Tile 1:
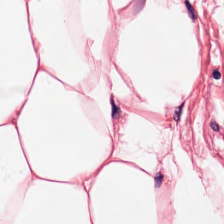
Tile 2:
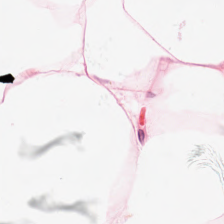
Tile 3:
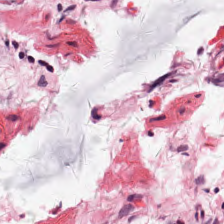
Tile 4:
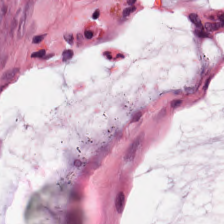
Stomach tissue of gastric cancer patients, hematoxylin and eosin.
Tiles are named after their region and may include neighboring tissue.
Tile 1: adipose tissue.
Tile 2: adipose tissue.
Tile 3: mucin.
Tile 4: mucin.